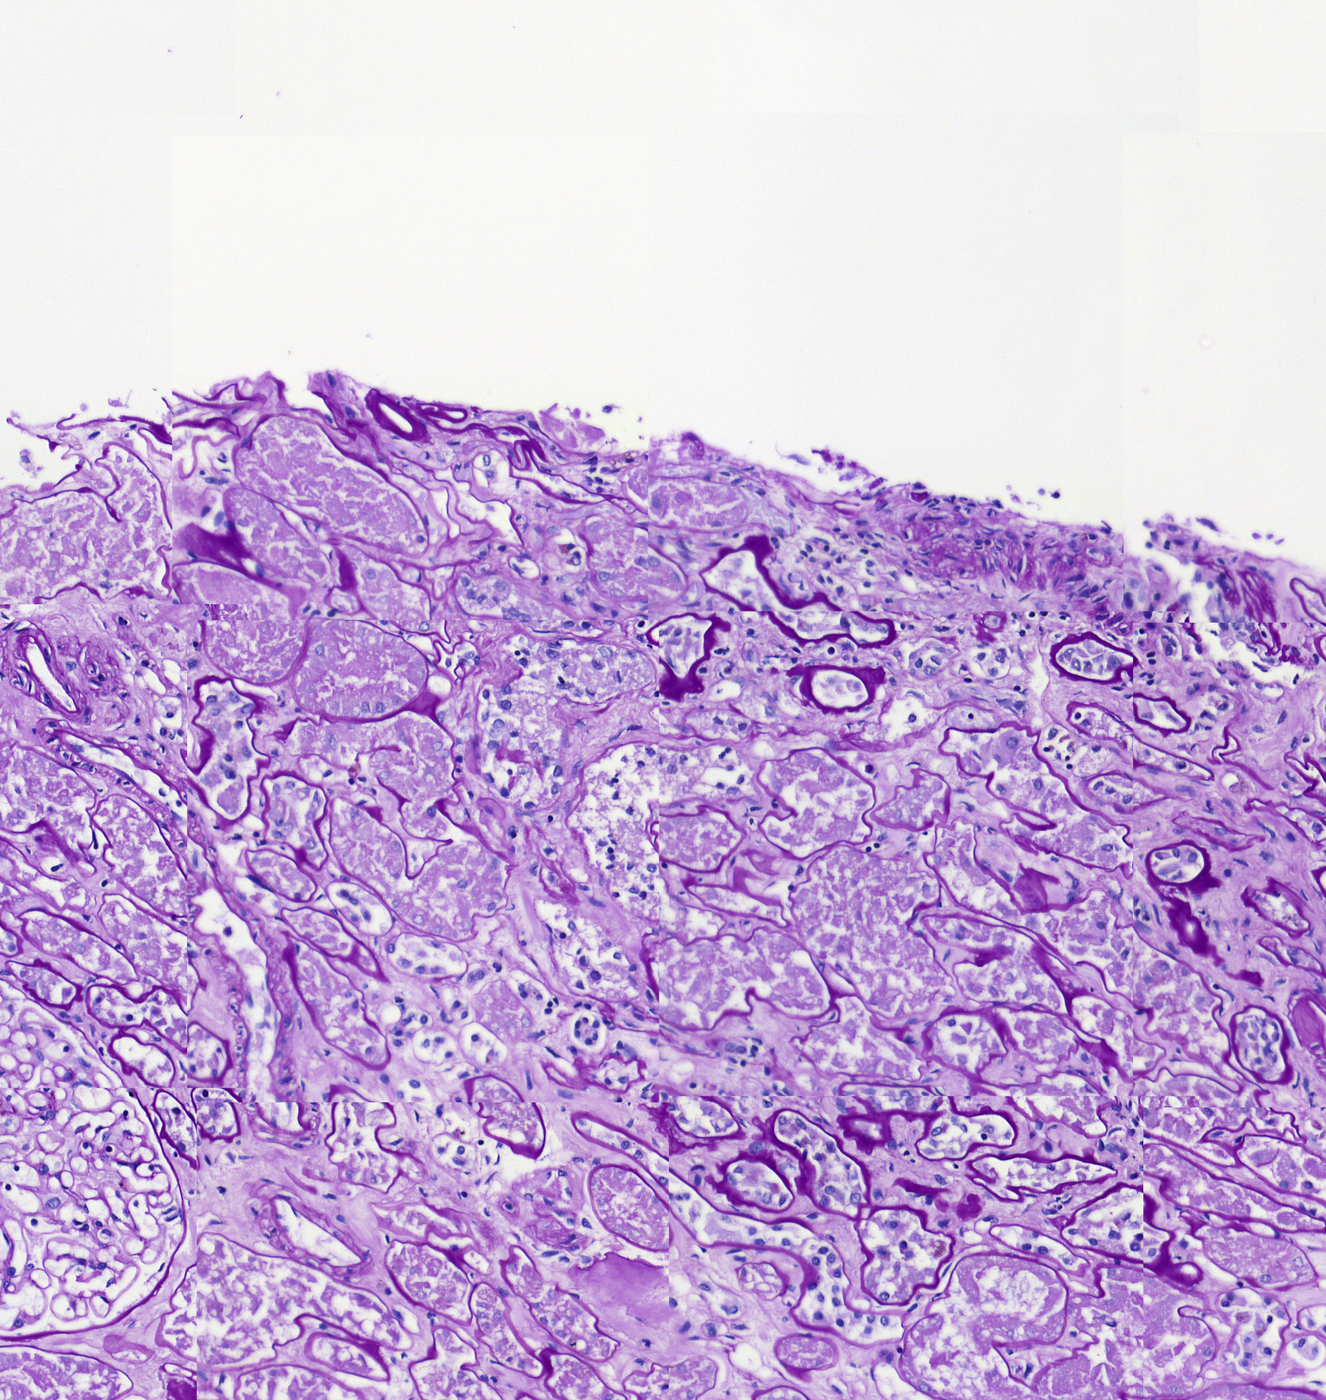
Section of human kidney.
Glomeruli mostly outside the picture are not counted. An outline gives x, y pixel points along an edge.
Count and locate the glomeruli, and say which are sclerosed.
One non-sclerosed glomerulus.
Non-sclerosed:
- 0,969 0,1344 100,1339 167,1303 198,1230 179,1168 103,1044 49,990 (cut by the edge)